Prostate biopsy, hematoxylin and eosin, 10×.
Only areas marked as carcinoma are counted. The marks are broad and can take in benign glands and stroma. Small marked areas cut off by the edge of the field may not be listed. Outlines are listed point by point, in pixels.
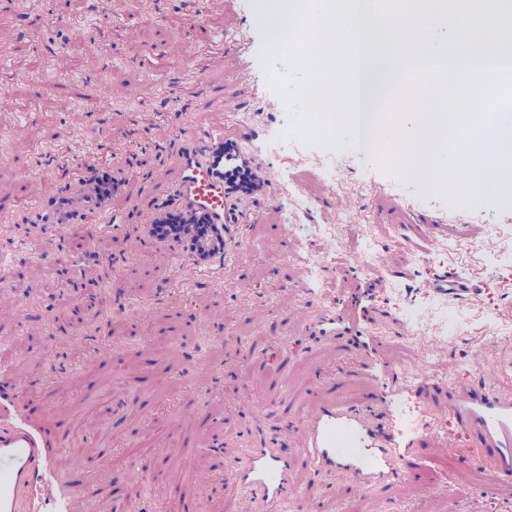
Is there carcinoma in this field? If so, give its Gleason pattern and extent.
No carcinoma. Benign prostate.